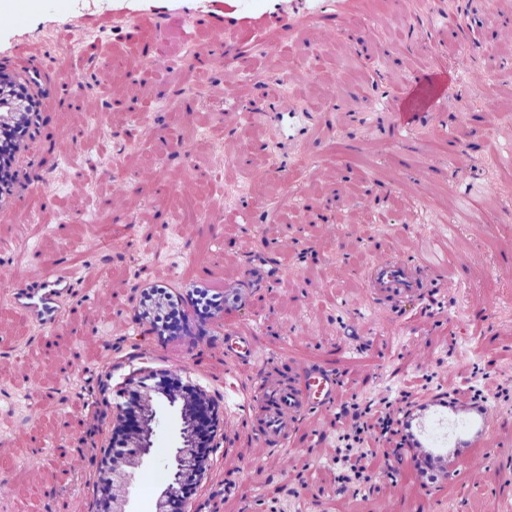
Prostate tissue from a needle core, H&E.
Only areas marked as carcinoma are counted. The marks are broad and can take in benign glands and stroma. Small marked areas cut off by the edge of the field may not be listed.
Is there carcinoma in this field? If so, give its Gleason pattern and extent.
No carcinoma. Benign prostate.